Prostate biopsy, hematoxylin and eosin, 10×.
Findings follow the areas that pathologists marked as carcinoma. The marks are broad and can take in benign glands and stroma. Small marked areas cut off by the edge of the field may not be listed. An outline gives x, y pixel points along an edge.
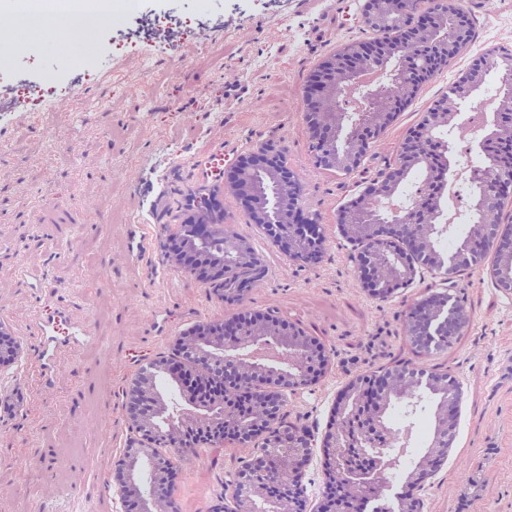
Prostatic adenocarcinoma, Gleason pattern 3 in about 75% of the tissue.
Pattern 3:
75,90 55,90 54,93 52,92 53,95 49,100 48,98 37,98 37,104 29,105 22,113 13,113 0,117 0,150 18,140 22,136 23,128 29,128 37,120 45,120 45,114 52,113 57,108 57,104 60,104 61,98 75,98
511,0 371,0 250,75 144,212 182,289 159,356 84,356 0,280 0,511 76,455 106,511 456,511 486,349 511,340